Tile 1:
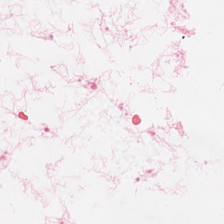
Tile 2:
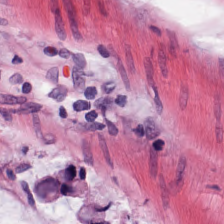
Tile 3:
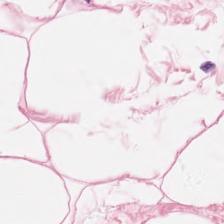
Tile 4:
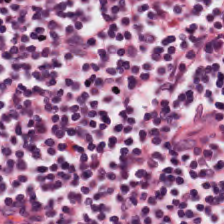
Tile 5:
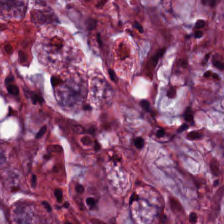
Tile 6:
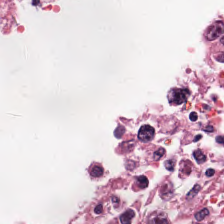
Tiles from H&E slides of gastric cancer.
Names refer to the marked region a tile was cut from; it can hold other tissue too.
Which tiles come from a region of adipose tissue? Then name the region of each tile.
Tile 3.
Tile 1: mucus.
Tile 2: muscle.
Tile 3: adipose tissue.
Tile 4: lymphocyte aggregate.
Tile 5: tumor epithelium.
Tile 6: debris.